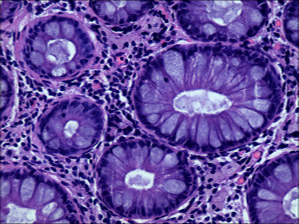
H&E section of a colorectal biopsy at high power.
Findings: benign colorectal glands without dysplasia.